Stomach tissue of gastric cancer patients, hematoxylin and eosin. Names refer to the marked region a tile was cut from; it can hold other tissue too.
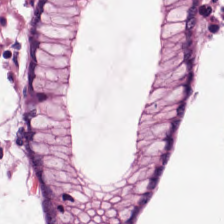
Tissue class: normal gastric mucosa.
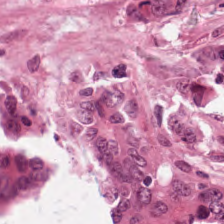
Tissue class: tumor epithelium.
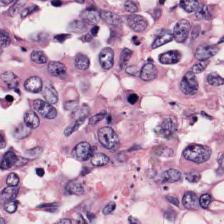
Tissue class: tumor epithelium.
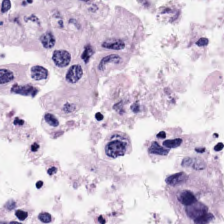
Tissue class: debris.